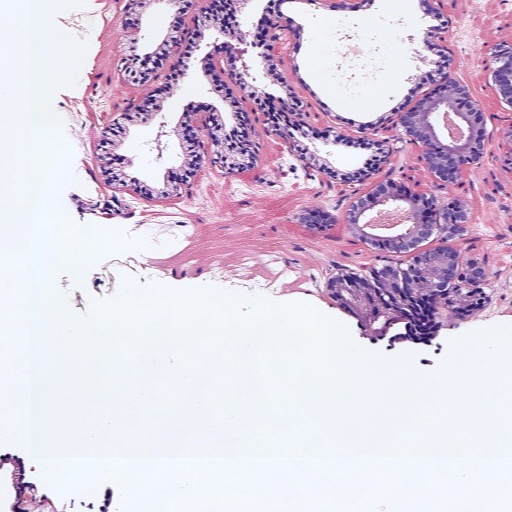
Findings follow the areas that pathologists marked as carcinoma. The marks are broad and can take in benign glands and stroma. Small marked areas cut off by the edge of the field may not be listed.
Prostate needle biopsy, H&E, 10×.
Diagnosis: adenocarcinoma
Gleason pattern 3: about 35% of the tissue